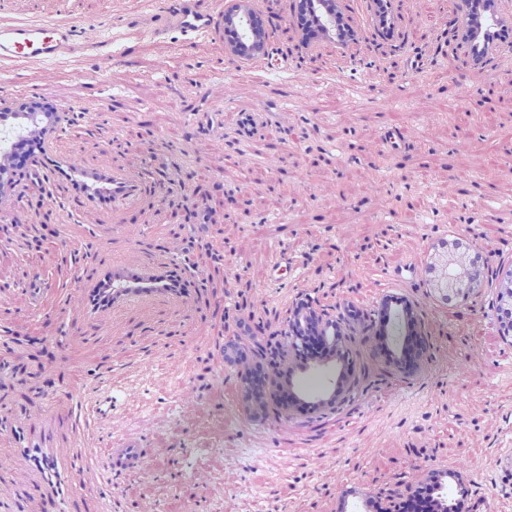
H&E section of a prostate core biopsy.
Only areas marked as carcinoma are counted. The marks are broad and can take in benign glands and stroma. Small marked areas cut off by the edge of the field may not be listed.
No carcinoma. Benign prostate.